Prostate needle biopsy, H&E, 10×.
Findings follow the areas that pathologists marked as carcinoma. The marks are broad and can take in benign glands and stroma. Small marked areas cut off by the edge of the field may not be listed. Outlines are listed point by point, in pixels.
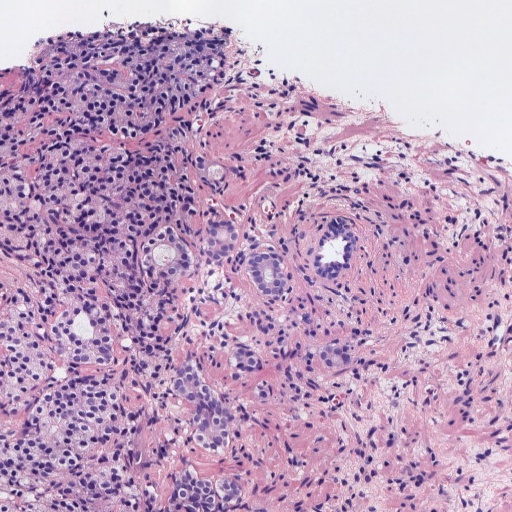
Diagnosis: adenocarcinoma
Gleason pattern 4: about 50% of the tissue
Gleason pattern 3: under 5% of the tissue
No cribriform glands.
Pattern 4:
202,28 113,33 0,92 0,511 251,511 236,472 177,438 192,423 266,458 246,398 202,360 293,403 317,361 352,364 337,336 307,353 264,306 236,312 255,333 197,294 236,280 236,235 202,196 226,176 236,48 233,72
Pattern 3:
263,248 247,254 243,262 243,277 251,292 271,304 271,300 280,300 291,290 290,277 286,275 282,256